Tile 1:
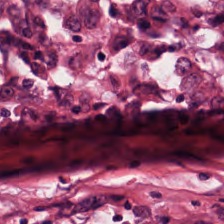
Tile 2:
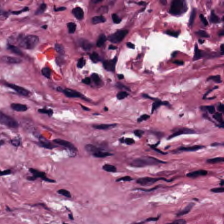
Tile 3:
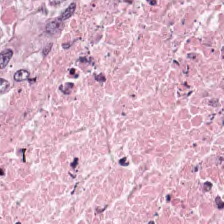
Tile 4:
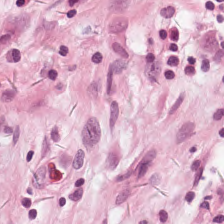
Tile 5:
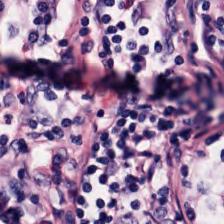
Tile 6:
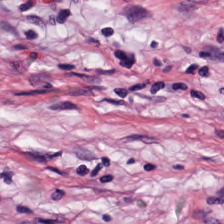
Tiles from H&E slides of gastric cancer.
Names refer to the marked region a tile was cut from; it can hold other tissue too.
Tile 1: tumor epithelium.
Tile 2: stroma.
Tile 3: debris.
Tile 4: stroma.
Tile 5: lymphocyte aggregate.
Tile 6: stroma.